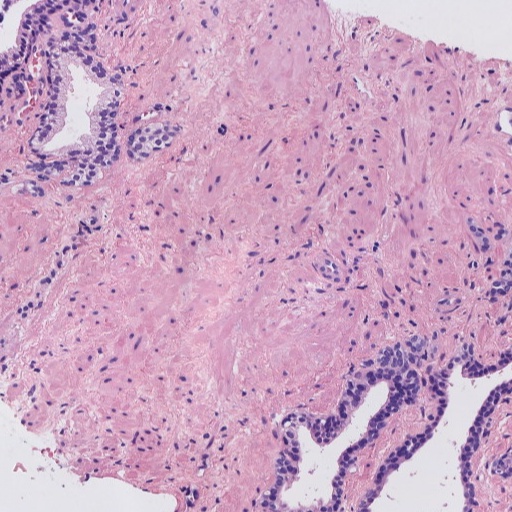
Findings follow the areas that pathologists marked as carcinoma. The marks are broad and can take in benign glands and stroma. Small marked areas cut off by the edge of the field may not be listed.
H&E section of a prostate core biopsy.
Benign prostatic tissue; no carcinoma.